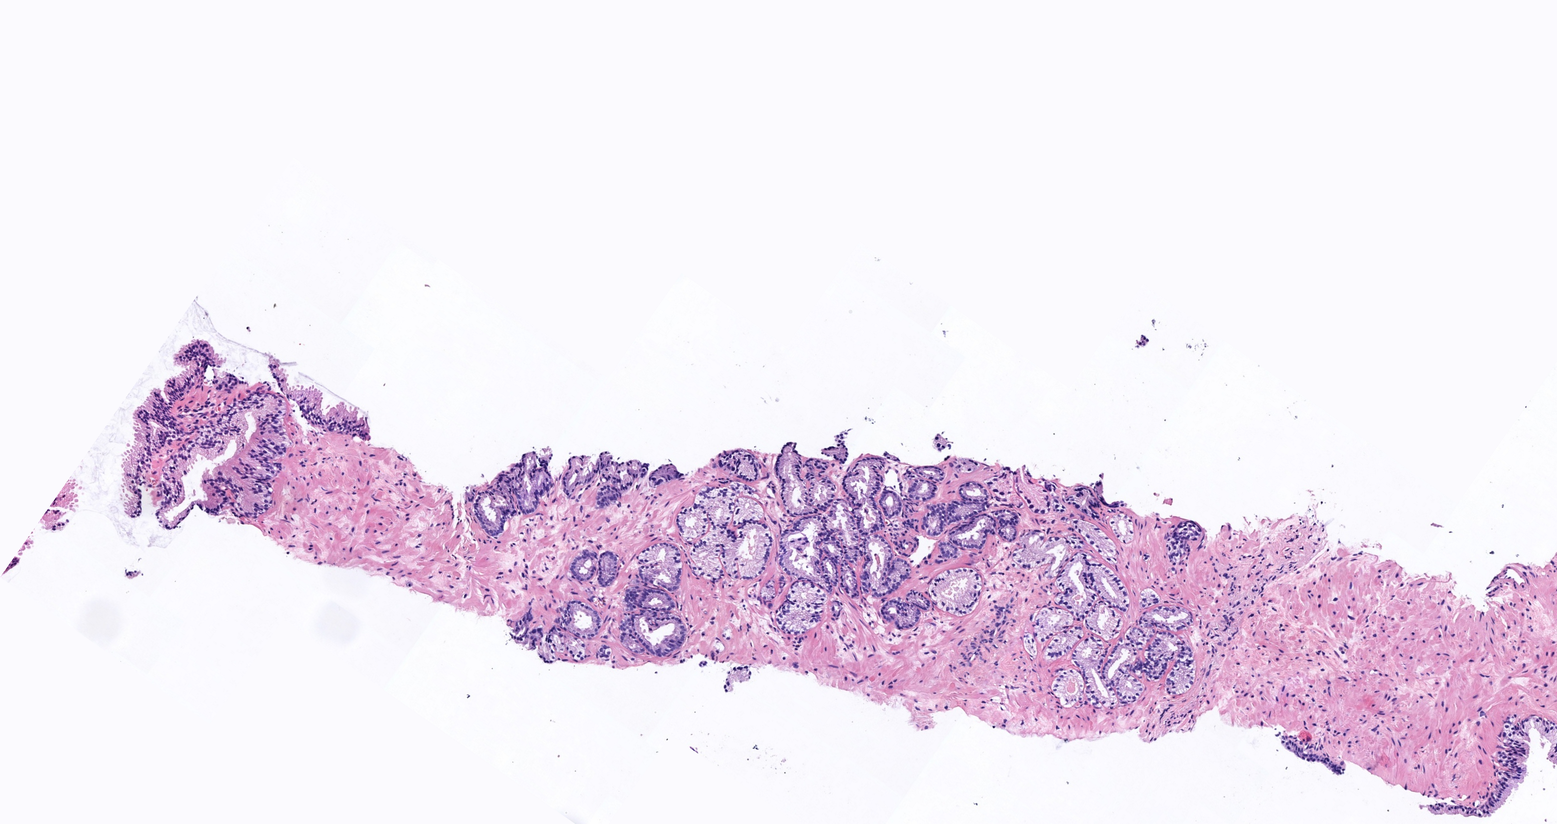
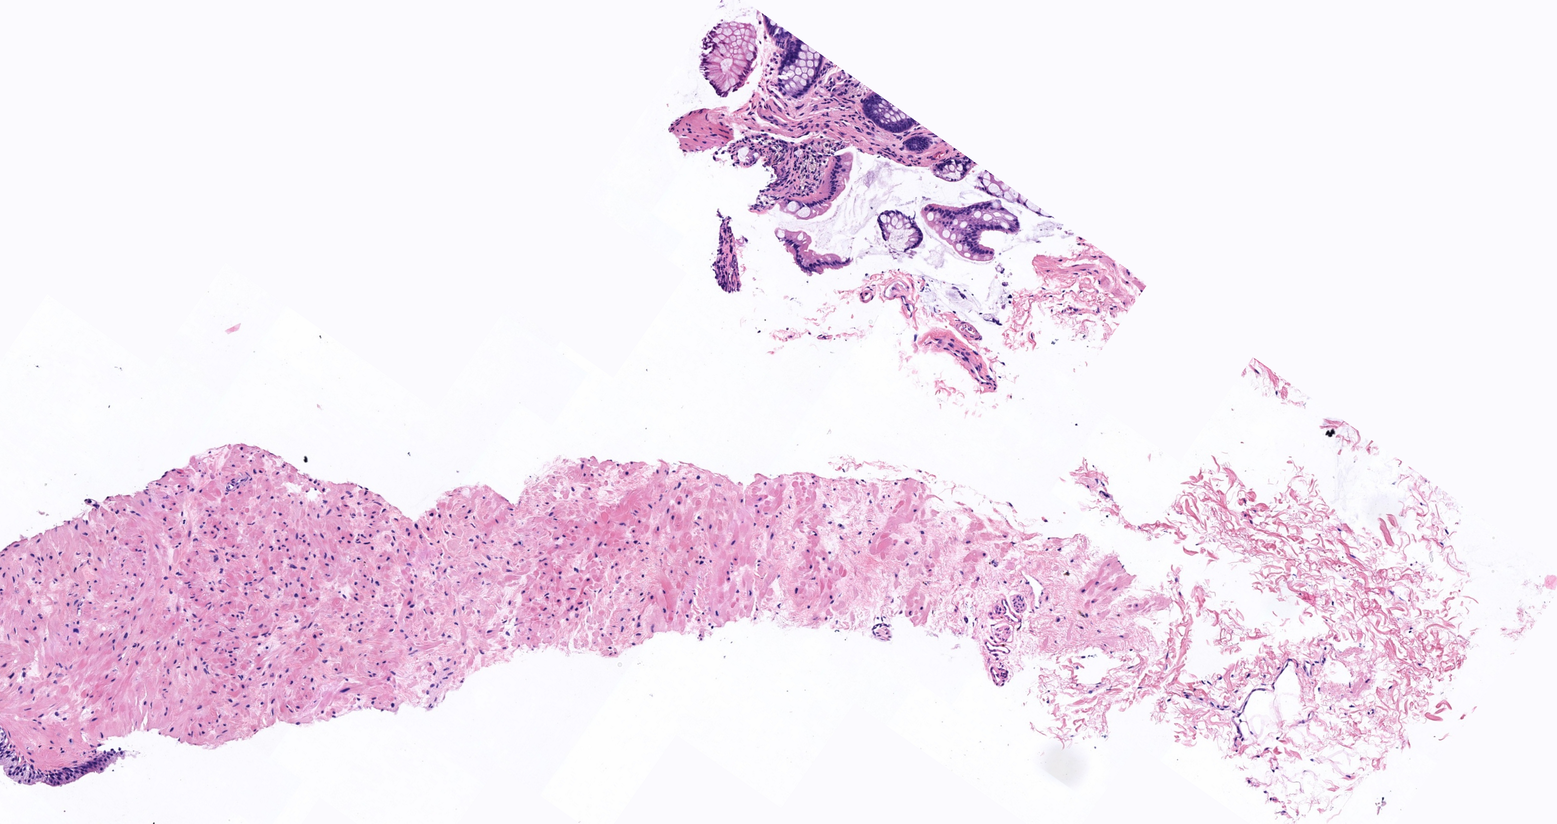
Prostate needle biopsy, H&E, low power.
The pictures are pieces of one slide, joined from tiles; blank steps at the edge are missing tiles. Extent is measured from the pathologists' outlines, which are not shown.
Prostatic adenocarcinoma, Gleason score 3+3=6, grade group 1.
Carcinoma involves about 20% of the tissue.